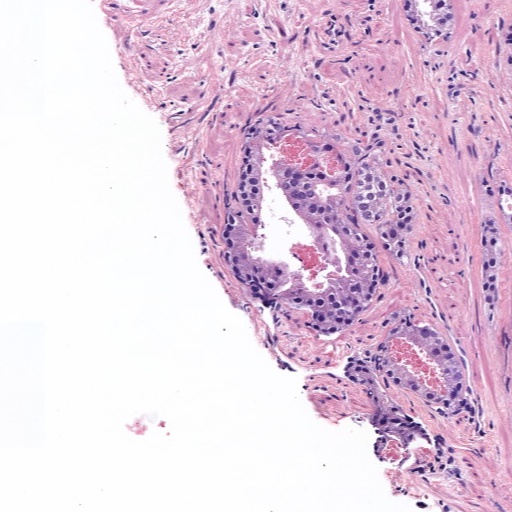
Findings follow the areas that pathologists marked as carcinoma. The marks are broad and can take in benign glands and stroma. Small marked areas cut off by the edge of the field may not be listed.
Prostate needle biopsy, H&E, 10×.
Adenocarcinoma, Gleason pattern 5 in under 5% of the tissue.